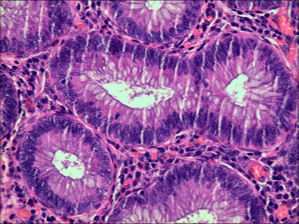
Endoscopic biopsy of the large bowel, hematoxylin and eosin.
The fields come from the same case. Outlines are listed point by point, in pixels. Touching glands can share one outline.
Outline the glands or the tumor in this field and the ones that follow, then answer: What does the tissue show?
Glands in the picture above:
(0, 52) (31, 54) (71, 24) (64, 0) (0, 0)
(0, 71) (0, 138) (12, 129) (17, 119) (17, 102) (12, 80)
(28, 129) (16, 154) (38, 201) (59, 215) (99, 206) (107, 194) (111, 170) (99, 141) (68, 117) (50, 114)
(50, 65) (58, 97) (112, 141) (153, 147) (183, 129) (242, 147) (267, 143) (298, 107) (298, 81) (282, 56) (250, 38) (227, 36) (180, 59) (92, 31) (62, 41)
(265, 214) (241, 176) (224, 165) (188, 159) (162, 182) (117, 202) (107, 223) (265, 223)
(108, 0) (116, 21) (124, 30) (150, 41) (172, 42) (189, 32) (199, 16) (203, 0)
(224, 0) (229, 7) (234, 9) (263, 10) (280, 5) (280, 0)
(298, 137) (293, 143) (289, 157) (290, 168) (293, 173) (298, 176)
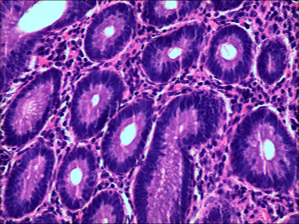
Glands in the picture above:
(0, 93) (24, 72) (37, 42) (82, 20) (95, 0) (0, 0)
(59, 70) (51, 68) (32, 79) (6, 111) (3, 140) (8, 147) (25, 143) (55, 113) (59, 102)
(48, 146) (30, 148) (15, 162) (3, 197) (10, 216) (21, 217) (40, 203) (54, 162) (53, 151)
(88, 145) (67, 153) (59, 169) (56, 188) (62, 201) (71, 209) (80, 208) (96, 182) (93, 153)
(114, 72) (94, 71) (78, 83) (69, 105) (76, 141) (96, 133) (119, 104) (123, 79)
(119, 194) (113, 191) (99, 193) (82, 215) (82, 223) (123, 223) (123, 201)
(130, 5) (114, 4) (92, 16) (84, 42) (86, 54) (90, 59) (102, 62) (124, 47) (135, 27) (133, 8)
(145, 98) (139, 98) (121, 110) (104, 133) (101, 151) (107, 170) (123, 174) (134, 167) (140, 158) (153, 111)
(216, 92) (180, 94) (159, 116) (133, 186) (137, 223) (185, 223) (194, 188) (189, 149) (212, 138) (219, 122)
(141, 16) (151, 25) (161, 27) (195, 12) (201, 0) (144, 0)
(209, 27) (201, 22) (190, 22) (173, 33) (151, 39) (142, 53) (143, 72) (155, 83) (166, 83) (181, 68) (194, 67)
(231, 212) (226, 205) (218, 206) (211, 210) (209, 215) (203, 219) (203, 222) (231, 223)
(236, 25) (214, 32) (206, 56) (209, 70) (216, 78) (226, 83) (243, 80) (250, 69) (252, 59) (251, 39)
(210, 3) (215, 11) (234, 8) (239, 5) (242, 0) (211, 0)
(263, 106) (238, 124) (230, 140) (231, 165) (239, 177) (255, 187) (288, 190) (298, 182) (298, 146) (275, 114)
(280, 37) (265, 40) (257, 60) (259, 75) (267, 84) (277, 82) (286, 65) (284, 54) (286, 49)
Low-grade dysplasia (intraepithelial neoplasia).